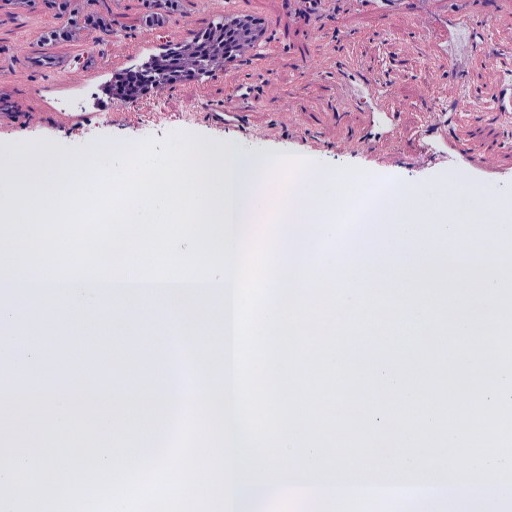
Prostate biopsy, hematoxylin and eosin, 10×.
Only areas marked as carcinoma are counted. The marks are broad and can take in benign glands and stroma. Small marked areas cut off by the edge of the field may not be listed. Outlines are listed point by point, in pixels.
Diagnosis: prostatic adenocarcinoma
Gleason pattern 5: about 25% of the tissue
Pattern 5:
0,80 15,77 23,61 67,74 104,65 108,52 83,45 90,32 127,42 171,30 174,5 169,0 0,0
283,1 266,0 241,15 219,18 183,34 161,51 115,74 99,88 99,99 113,107 120,107 162,89 196,81 213,67 248,51 272,31 275,19 283,12
295,0 297,3 300,4 300,10 302,11 304,16 307,16 311,22 313,22 315,25 323,26 324,28 328,28 336,31 338,33 340,32 342,33 341,26 339,25 338,21 341,19 343,13 355,4 363,3 366,7 373,9 390,9 391,10 404,10 405,9 406,10 415,7 417,4 423,3 430,4 444,3 448,5 455,5 461,1 461,0 421,0 420,1 419,0